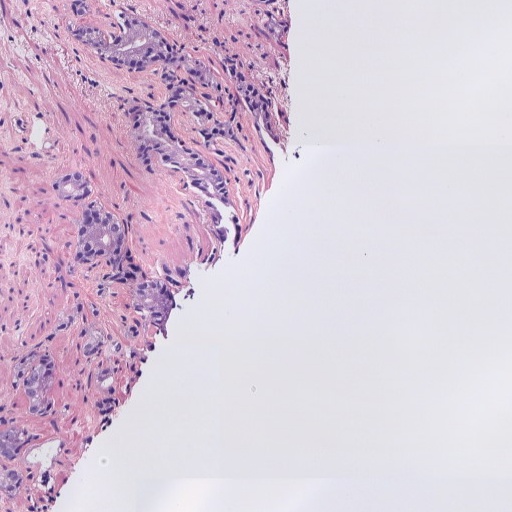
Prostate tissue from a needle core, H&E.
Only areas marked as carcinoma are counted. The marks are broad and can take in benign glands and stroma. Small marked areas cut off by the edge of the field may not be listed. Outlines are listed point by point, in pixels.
Adenocarcinoma, Gleason pattern 4 in about 40% of the tissue.
Cribriform pattern: absent.
Pattern 4:
(92, 0) (74, 1) (72, 16) (65, 19) (65, 28) (93, 64) (122, 72) (141, 68) (154, 82) (162, 98) (158, 105) (148, 110) (127, 106) (121, 112) (129, 129) (135, 163) (141, 173) (148, 177) (155, 176) (158, 167) (163, 166) (186, 178) (194, 195) (215, 215) (216, 225) (207, 251) (193, 255) (187, 280) (178, 293) (145, 261) (137, 258) (125, 233) (125, 223) (111, 210) (100, 205) (103, 192) (94, 179) (72, 169) (49, 183) (54, 195) (63, 203) (75, 206) (80, 212) (74, 258) (82, 274) (97, 279) (97, 306) (106, 307) (122, 292) (137, 306) (121, 325) (128, 343) (125, 347) (107, 327) (96, 326) (83, 291) (74, 280) (71, 282) (65, 276) (65, 314) (33, 342) (27, 342) (19, 348) (13, 365) (10, 390) (26, 398) (28, 417) (14, 431) (0, 434) (0, 497) (10, 497) (22, 491) (21, 500) (26, 506) (20, 511) (37, 511) (52, 497) (60, 480) (55, 471) (68, 447) (61, 439) (44, 443) (47, 436) (43, 432) (30, 433) (33, 422) (55, 416) (59, 402) (61, 365) (54, 360) (52, 348) (66, 336) (77, 345) (78, 365) (93, 379) (93, 397) (97, 406) (97, 428) (100, 435) (112, 416) (120, 410) (123, 399) (137, 381) (149, 343) (162, 331) (172, 309) (195, 286) (193, 269) (201, 268) (204, 271) (223, 249) (240, 237) (243, 224) (232, 194) (231, 179) (218, 164) (207, 163) (195, 154) (192, 143) (174, 127) (176, 117) (181, 117) (201, 147) (208, 151) (213, 151) (216, 147) (228, 147) (235, 156) (248, 143) (246, 125) (266, 155) (275, 152) (288, 136) (278, 110) (280, 101) (277, 91) (246, 76) (240, 70) (236, 52) (223, 51) (217, 62) (219, 75) (216, 77) (199, 56) (184, 51) (165, 35) (153, 30) (149, 19) (115, 8) (113, 22) (119, 32) (116, 35) (87, 24) (93, 16)